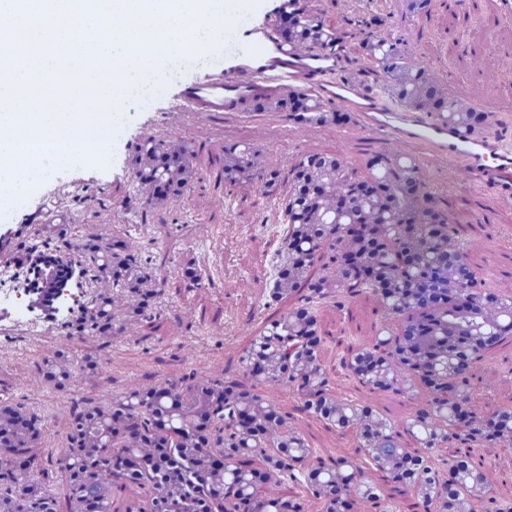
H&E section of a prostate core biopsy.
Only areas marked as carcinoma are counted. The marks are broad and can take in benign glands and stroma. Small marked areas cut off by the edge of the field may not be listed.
Adenocarcinoma, Gleason pattern 4 in nearly all of the tissue.
Cribriform pattern: absent.